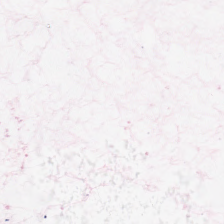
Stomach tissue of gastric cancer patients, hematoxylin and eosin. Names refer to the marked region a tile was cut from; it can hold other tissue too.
Mucus.
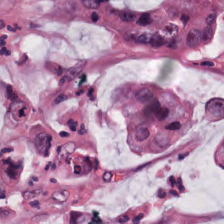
Tumor epithelium.
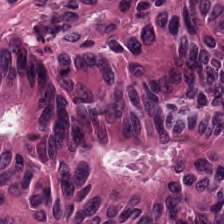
Tumor epithelium.
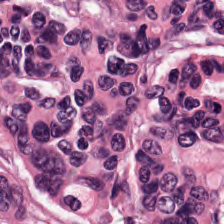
Tumor epithelium.